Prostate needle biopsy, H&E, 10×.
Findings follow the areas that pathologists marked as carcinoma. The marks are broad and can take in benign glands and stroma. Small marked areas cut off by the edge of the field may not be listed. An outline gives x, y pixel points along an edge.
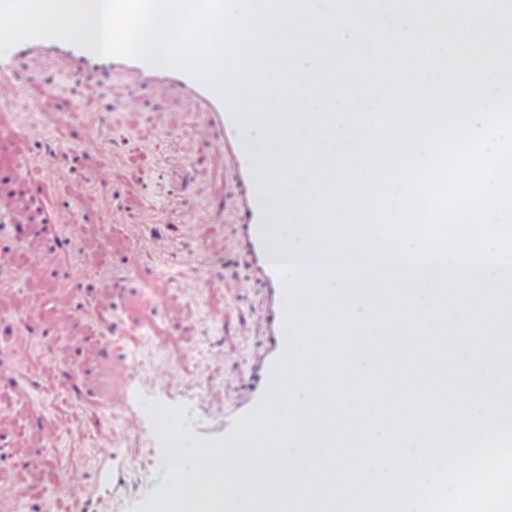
Benign prostatic tissue; no carcinoma.